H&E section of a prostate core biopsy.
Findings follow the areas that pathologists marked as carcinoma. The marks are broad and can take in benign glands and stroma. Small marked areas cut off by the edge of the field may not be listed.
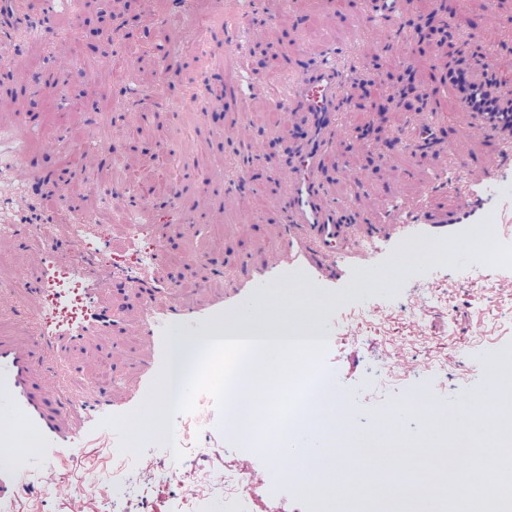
No carcinoma. Benign prostate.